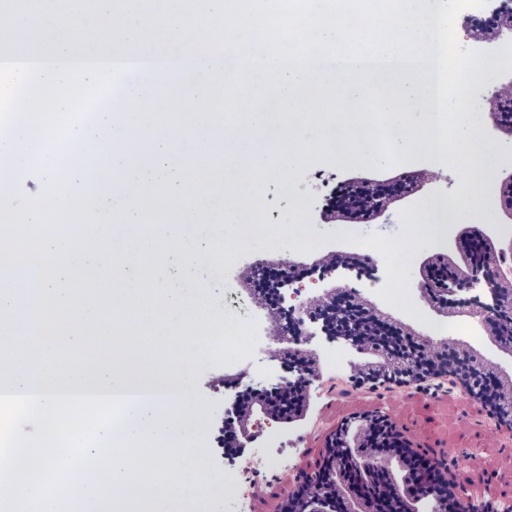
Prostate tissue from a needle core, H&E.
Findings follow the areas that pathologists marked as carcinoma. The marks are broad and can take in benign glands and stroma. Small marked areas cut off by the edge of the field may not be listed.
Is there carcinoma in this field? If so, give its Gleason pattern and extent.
Benign prostatic tissue; no carcinoma.